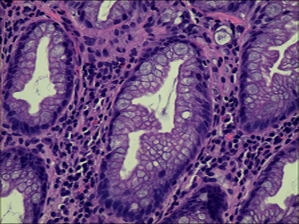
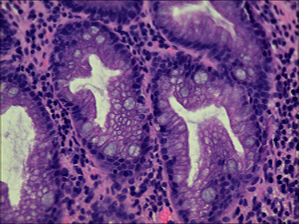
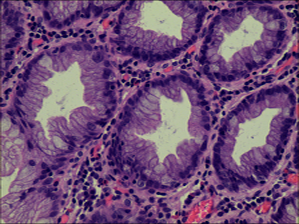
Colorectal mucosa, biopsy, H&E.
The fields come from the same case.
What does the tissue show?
Serrated adenoma.